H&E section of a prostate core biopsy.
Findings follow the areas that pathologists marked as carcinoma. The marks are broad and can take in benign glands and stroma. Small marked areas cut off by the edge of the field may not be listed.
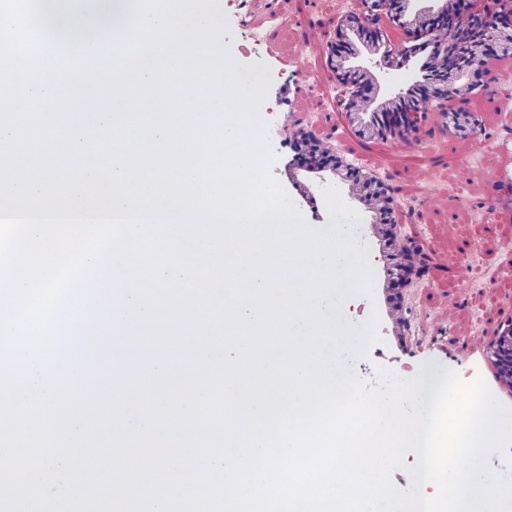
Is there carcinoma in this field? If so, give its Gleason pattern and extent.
Benign prostatic tissue; no carcinoma.